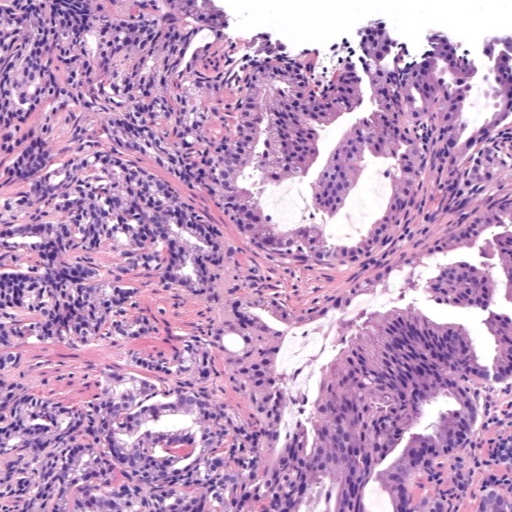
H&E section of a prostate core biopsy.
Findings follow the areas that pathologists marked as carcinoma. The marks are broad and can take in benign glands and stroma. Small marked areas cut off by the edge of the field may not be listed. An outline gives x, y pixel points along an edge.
Diagnosis: prostatic adenocarcinoma
Gleason pattern 4: about 25% of the tissue
Pattern 4:
158,0 0,0 0,458 38,451 84,417 4,383 18,355 88,358 151,339 158,324 136,295 145,284 210,295 205,269 220,265 220,243 167,183 186,177 181,152 148,130 135,101 171,28